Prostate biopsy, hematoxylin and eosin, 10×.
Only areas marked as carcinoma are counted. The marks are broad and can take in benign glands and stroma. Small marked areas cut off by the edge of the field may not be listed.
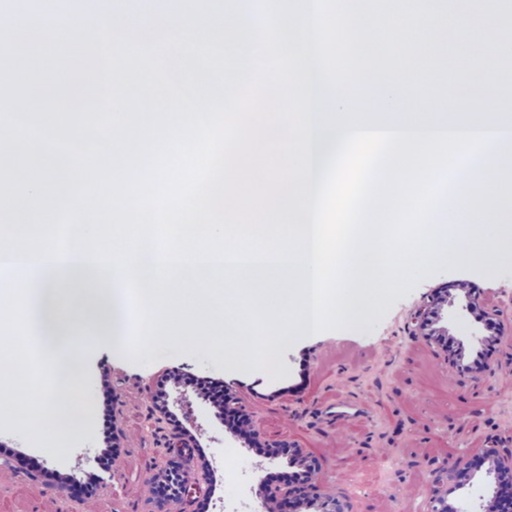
Benign prostatic tissue; no carcinoma.